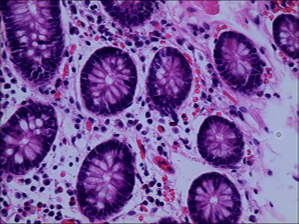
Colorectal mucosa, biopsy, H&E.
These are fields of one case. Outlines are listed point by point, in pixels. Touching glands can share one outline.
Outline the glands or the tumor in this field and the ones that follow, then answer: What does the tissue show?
Glands in the picture above:
0,0 10,59 29,79 48,81 58,71 63,47 58,0
51,106 28,100 0,126 0,174 9,171 22,174 42,160 56,132
115,139 88,153 78,175 77,188 67,191 77,196 82,213 92,223 108,223 109,216 118,212 131,196 134,158 128,148
103,47 89,57 82,69 81,89 89,110 114,114 131,104 136,71 126,52
101,0 105,9 123,27 138,25 154,8 154,0
165,47 156,53 151,63 146,101 161,115 170,114 173,118 170,124 175,125 177,117 173,110 186,97 191,74 183,55 174,48
197,177 188,194 188,207 193,223 236,223 240,214 240,200 231,181 216,172
208,117 198,132 200,153 214,164 234,165 242,155 244,141 241,133 231,122 222,117
223,32 215,39 214,49 219,73 231,87 248,94 262,82 260,73 264,64 260,53 245,36
281,14 277,16 273,22 274,39 278,47 289,56 297,58 298,17 288,14
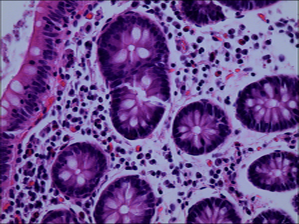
Glands in the picture above:
96,0 39,0 24,62 0,98 0,132 22,128 37,109 37,94 55,75 69,34 66,23 85,14
0,133 0,198 4,195 9,184 8,173 12,150 10,141 13,135
41,221 41,223 87,223 83,219 83,213 76,214 71,209 51,210
98,145 81,142 61,150 52,165 52,186 70,197 89,196 105,170 105,152
148,184 137,175 120,177 111,182 95,206 96,223 149,223 154,205
125,10 102,28 95,61 110,90 114,127 135,139 148,135 164,111 168,50 164,34 151,20
171,3 178,18 191,21 197,26 223,19 220,8 211,0 173,0
205,99 180,108 174,120 174,141 190,154 212,150 230,132 223,112
187,223 240,223 230,203 220,198 199,201 189,209
218,0 236,11 267,6 277,0
298,79 277,75 248,85 239,92 237,118 257,131 291,127 298,122
250,165 248,178 258,187 285,190 298,186 296,154 276,150 258,158
253,220 253,223 293,223 288,216 270,210 263,211
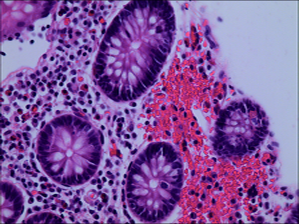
Glands in the picture above:
0,182 0,223 15,223 23,209 22,195 12,183
65,223 57,215 49,212 32,215 23,221 23,223
62,115 46,123 39,133 37,158 54,181 63,185 81,184 96,170 100,147 88,123 75,115
168,0 130,0 108,26 92,70 112,99 135,98 155,81 170,49 173,13
165,142 150,143 124,175 126,196 142,222 160,219 179,202 184,176 182,158
239,99 219,112 211,140 219,154 246,158 265,137 267,117 257,105
Benign colorectal glands without dysplasia.